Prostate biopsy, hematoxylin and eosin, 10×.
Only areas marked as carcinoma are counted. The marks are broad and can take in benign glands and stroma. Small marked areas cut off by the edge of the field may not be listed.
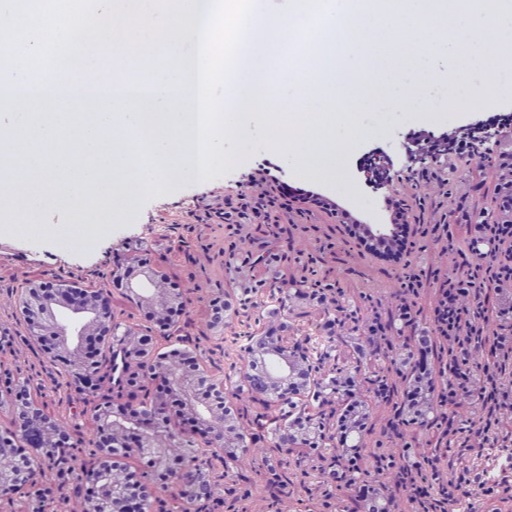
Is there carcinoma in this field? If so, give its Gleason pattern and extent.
Yes: prostatic adenocarcinoma, Gleason pattern 4.
Pattern 4 in about 90% of the tissue.